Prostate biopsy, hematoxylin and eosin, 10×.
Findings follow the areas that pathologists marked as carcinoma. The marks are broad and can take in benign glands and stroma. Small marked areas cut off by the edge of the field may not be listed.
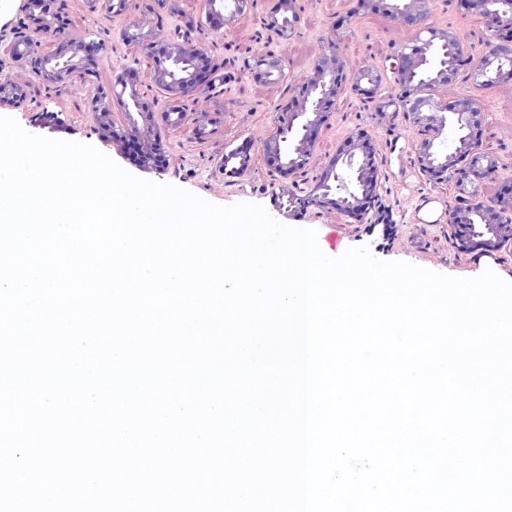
Diagnosis: prostatic adenocarcinoma
Gleason pattern 3: nearly all of the tissue